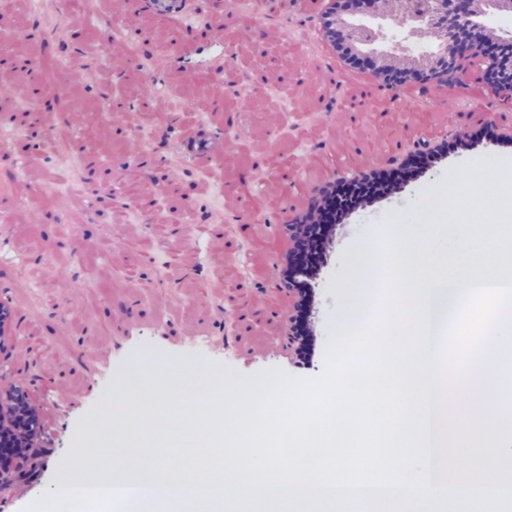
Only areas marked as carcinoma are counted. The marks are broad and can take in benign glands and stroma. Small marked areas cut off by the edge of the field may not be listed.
Prostate needle biopsy, H&E, 10×.
No carcinoma. Benign prostate.